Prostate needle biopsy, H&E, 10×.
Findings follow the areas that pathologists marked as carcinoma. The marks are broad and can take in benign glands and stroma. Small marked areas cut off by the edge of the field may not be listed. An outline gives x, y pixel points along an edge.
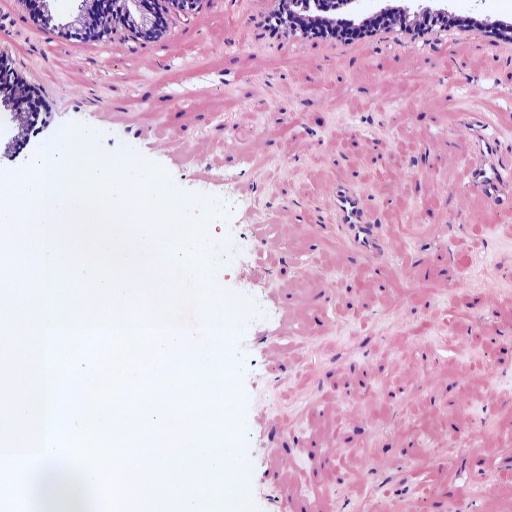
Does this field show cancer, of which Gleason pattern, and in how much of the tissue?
No carcinoma. Benign prostate.